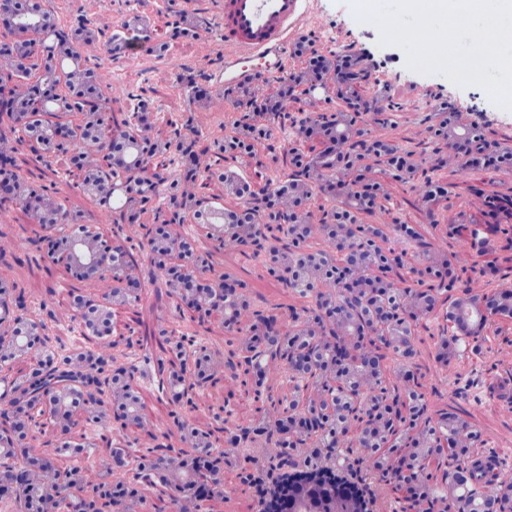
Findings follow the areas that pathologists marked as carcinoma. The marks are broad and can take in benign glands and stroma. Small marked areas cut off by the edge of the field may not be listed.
Prostate biopsy, hematoxylin and eosin, 10×.
Adenocarcinoma of the prostate, Gleason pattern 4 in nearly all of the tissue.